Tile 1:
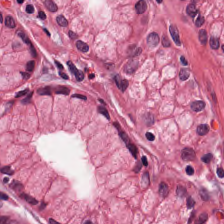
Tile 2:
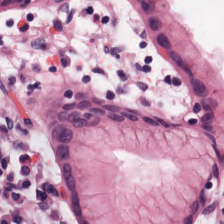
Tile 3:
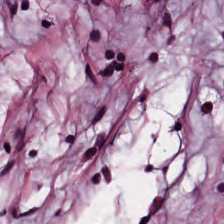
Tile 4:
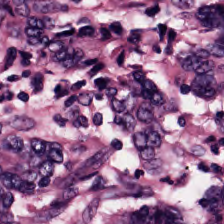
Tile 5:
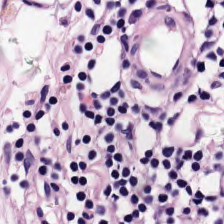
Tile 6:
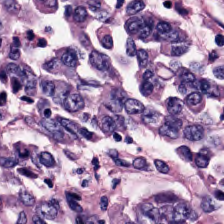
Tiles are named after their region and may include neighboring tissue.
Stomach tissue of gastric cancer patients, hematoxylin and eosin.
Tile 1: normal gastric mucosa.
Tile 2: normal gastric mucosa.
Tile 3: mucin.
Tile 4: tumor epithelium.
Tile 5: lymphocyte aggregate.
Tile 6: tumor epithelium.